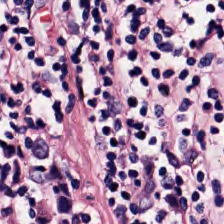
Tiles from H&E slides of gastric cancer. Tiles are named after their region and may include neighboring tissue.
Tissue type: lymphocyte aggregate.
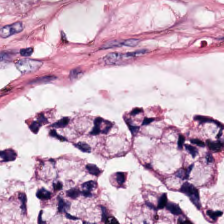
Tissue type: tumor epithelium.
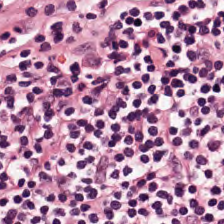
Tissue type: lymphocyte aggregate.
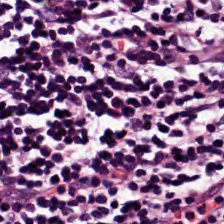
Tissue type: lymphocyte aggregate.
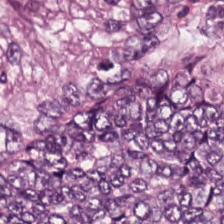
Tissue type: tumor epithelium.
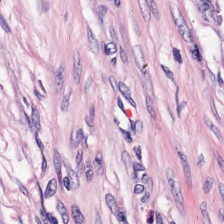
Tissue type: stroma.